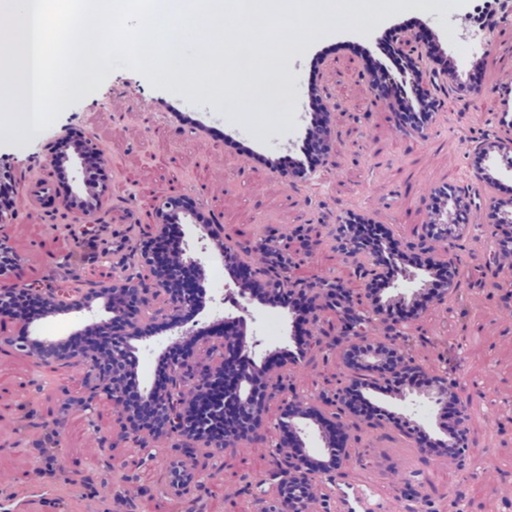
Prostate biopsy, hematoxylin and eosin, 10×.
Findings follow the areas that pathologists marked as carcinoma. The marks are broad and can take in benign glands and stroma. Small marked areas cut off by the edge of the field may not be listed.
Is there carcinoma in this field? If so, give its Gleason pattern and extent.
No carcinoma. Benign prostate.